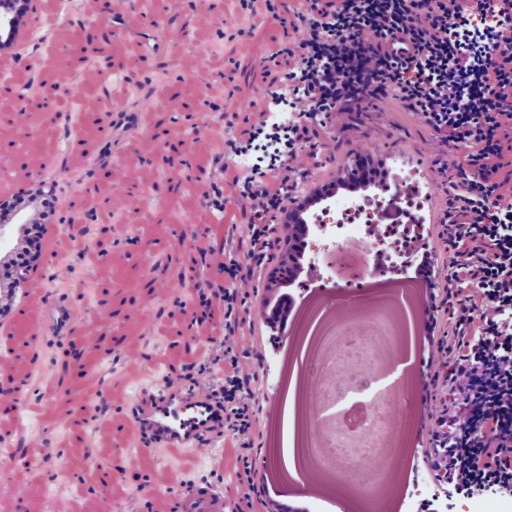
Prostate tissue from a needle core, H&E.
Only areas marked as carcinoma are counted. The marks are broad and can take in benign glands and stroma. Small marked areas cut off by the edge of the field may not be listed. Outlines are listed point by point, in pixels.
No carcinoma. Benign prostate.